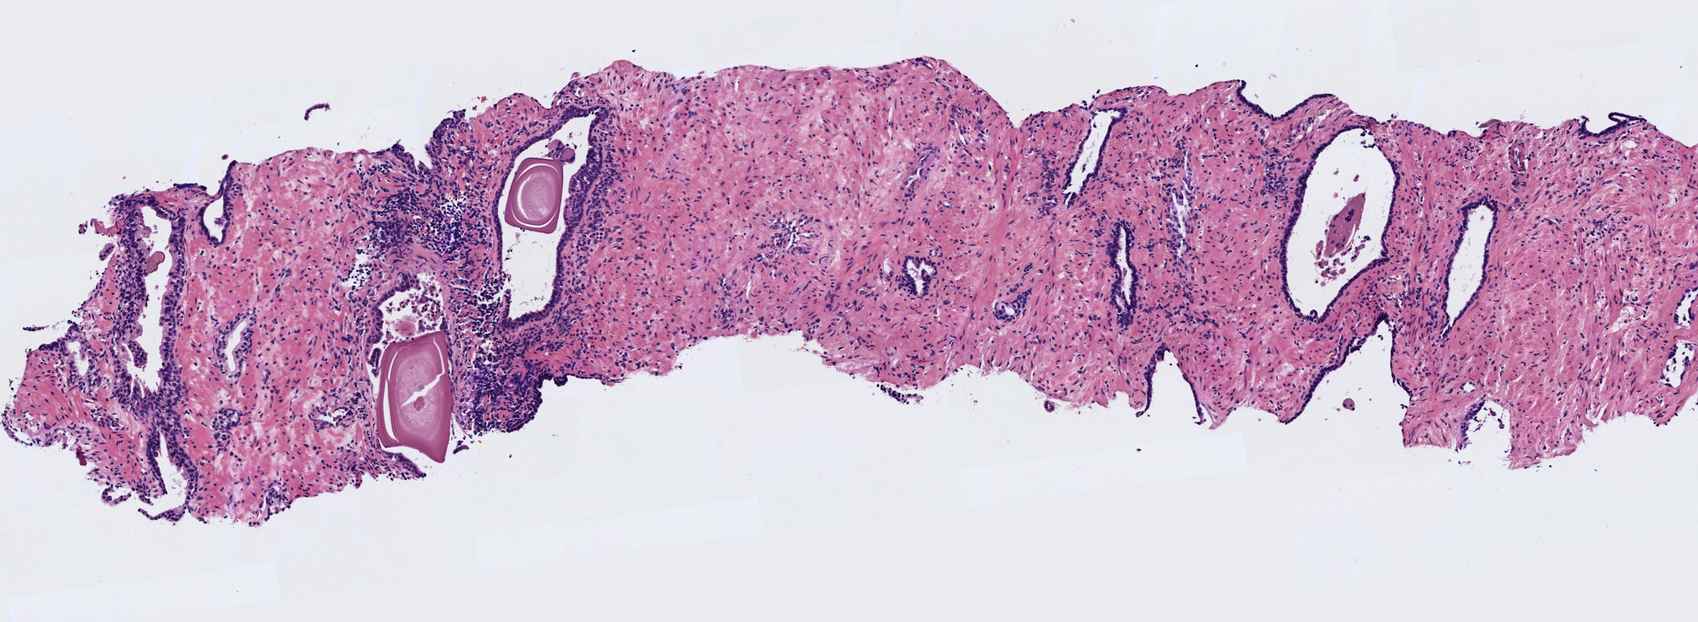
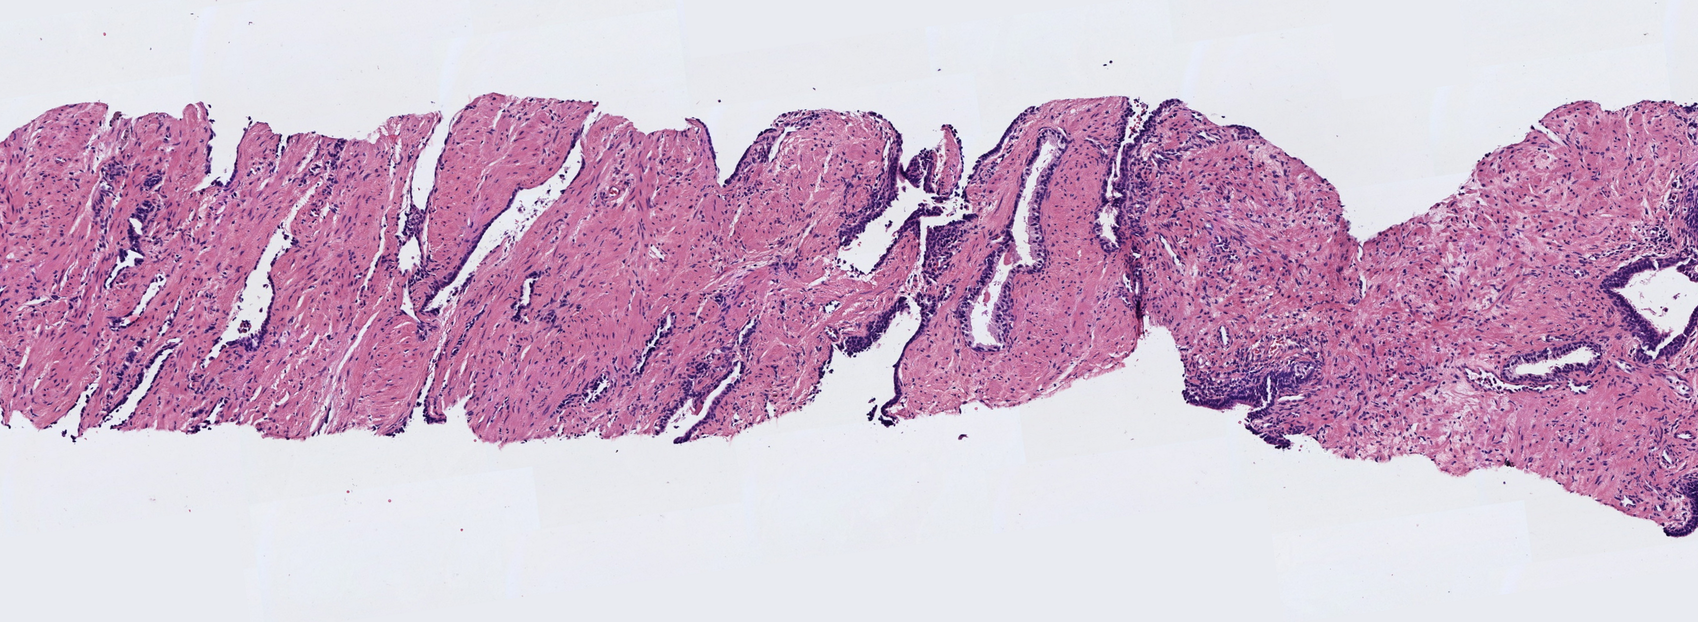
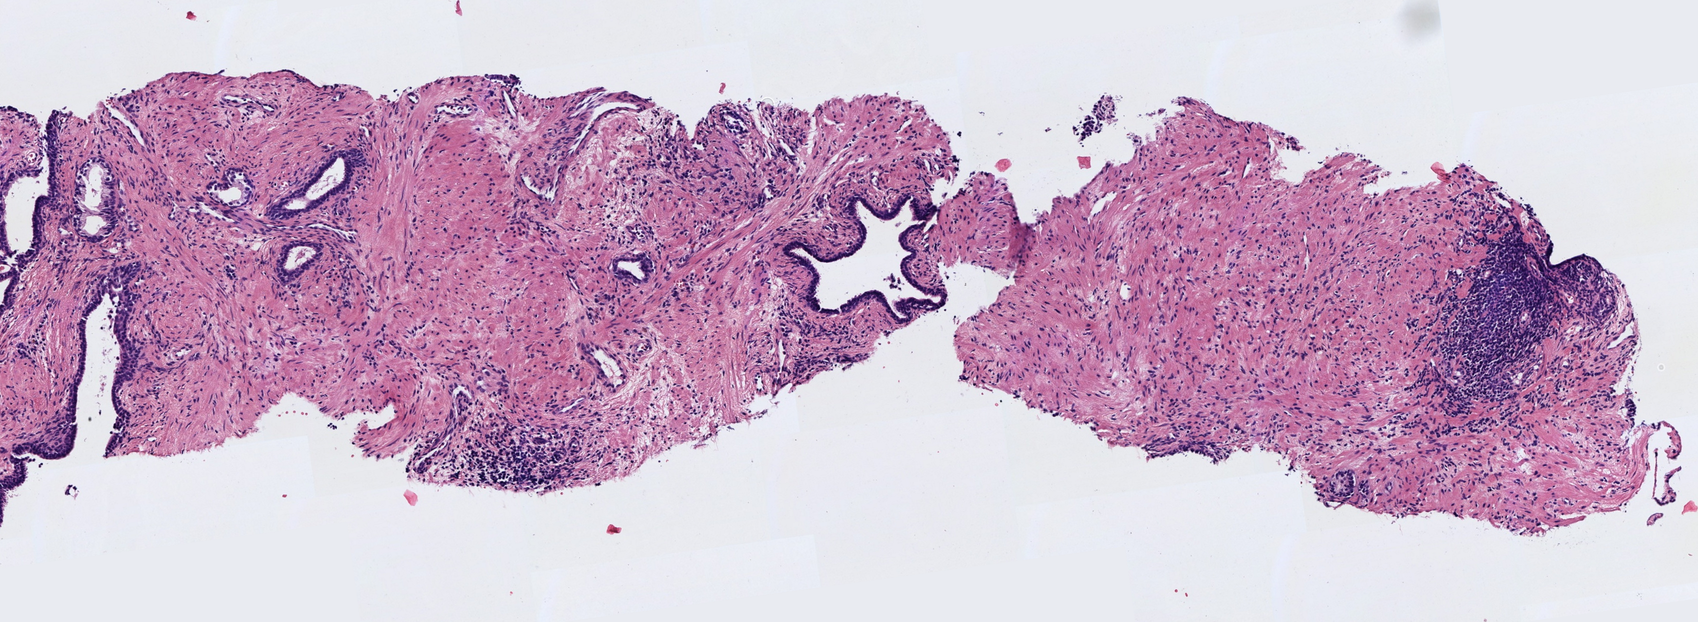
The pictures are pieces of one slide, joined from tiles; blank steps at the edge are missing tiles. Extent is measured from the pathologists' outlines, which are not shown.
Prostate needle biopsy, H&E, low power.
Diagnosis: benign prostatic tissue, negative for malignancy.